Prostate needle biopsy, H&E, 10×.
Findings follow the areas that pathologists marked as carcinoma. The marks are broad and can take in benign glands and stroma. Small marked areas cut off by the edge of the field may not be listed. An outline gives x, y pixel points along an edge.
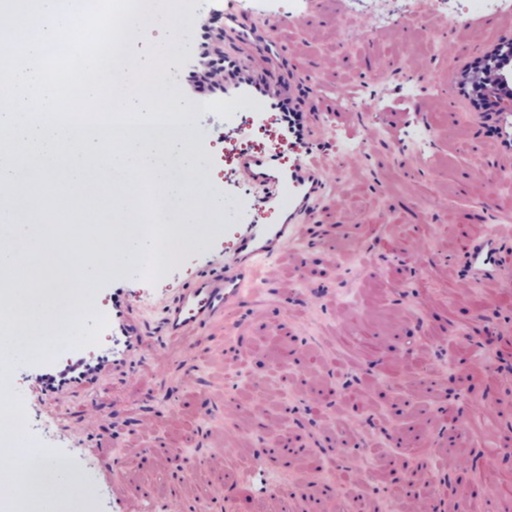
No carcinoma. Benign prostate.